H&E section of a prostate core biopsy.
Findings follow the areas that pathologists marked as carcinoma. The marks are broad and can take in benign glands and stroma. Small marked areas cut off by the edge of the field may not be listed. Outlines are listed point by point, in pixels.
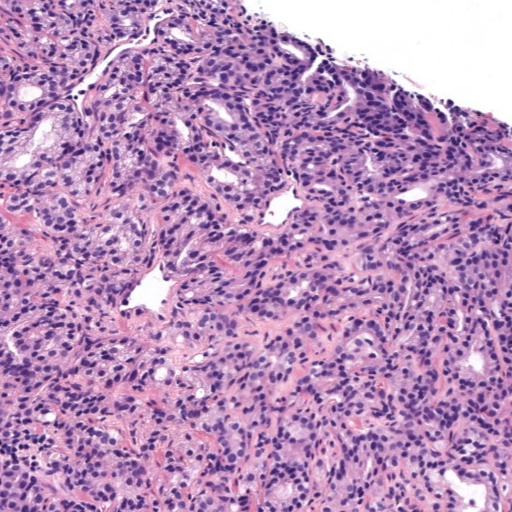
Prostatic adenocarcinoma, Gleason pattern 4 in nearly all of the tissue.
Pattern 4:
0,0 0,511 511,511 511,137 203,0